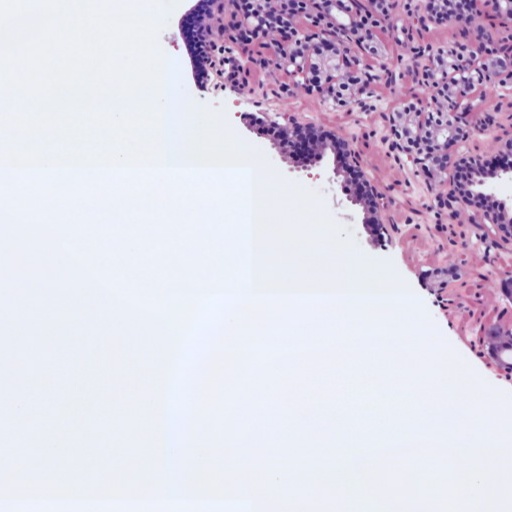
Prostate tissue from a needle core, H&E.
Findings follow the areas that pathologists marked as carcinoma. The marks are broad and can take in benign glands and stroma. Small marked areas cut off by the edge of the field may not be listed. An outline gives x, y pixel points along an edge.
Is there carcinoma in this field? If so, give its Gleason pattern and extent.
Yes: adenocarcinoma, Gleason pattern 4.
Pattern 4 in about 45% of the tissue.
Pattern 4:
228,0 224,37 240,57 373,127 434,175 468,153 466,109 511,93 511,0